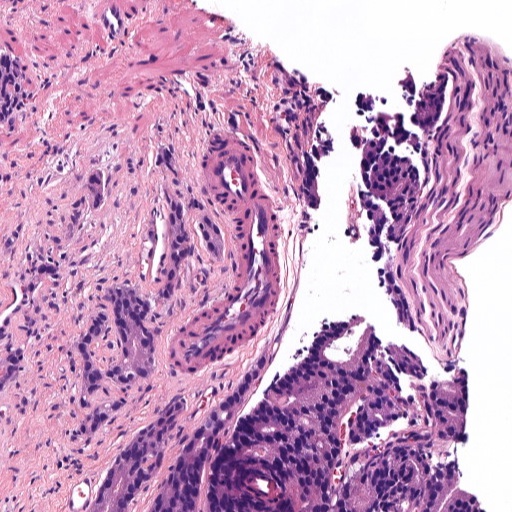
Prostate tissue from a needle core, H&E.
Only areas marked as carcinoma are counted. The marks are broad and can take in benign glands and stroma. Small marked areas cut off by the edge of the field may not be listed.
Diagnosis: prostatic adenocarcinoma
Gleason pattern 4: about 20% of the tissue
No cribriform glands.